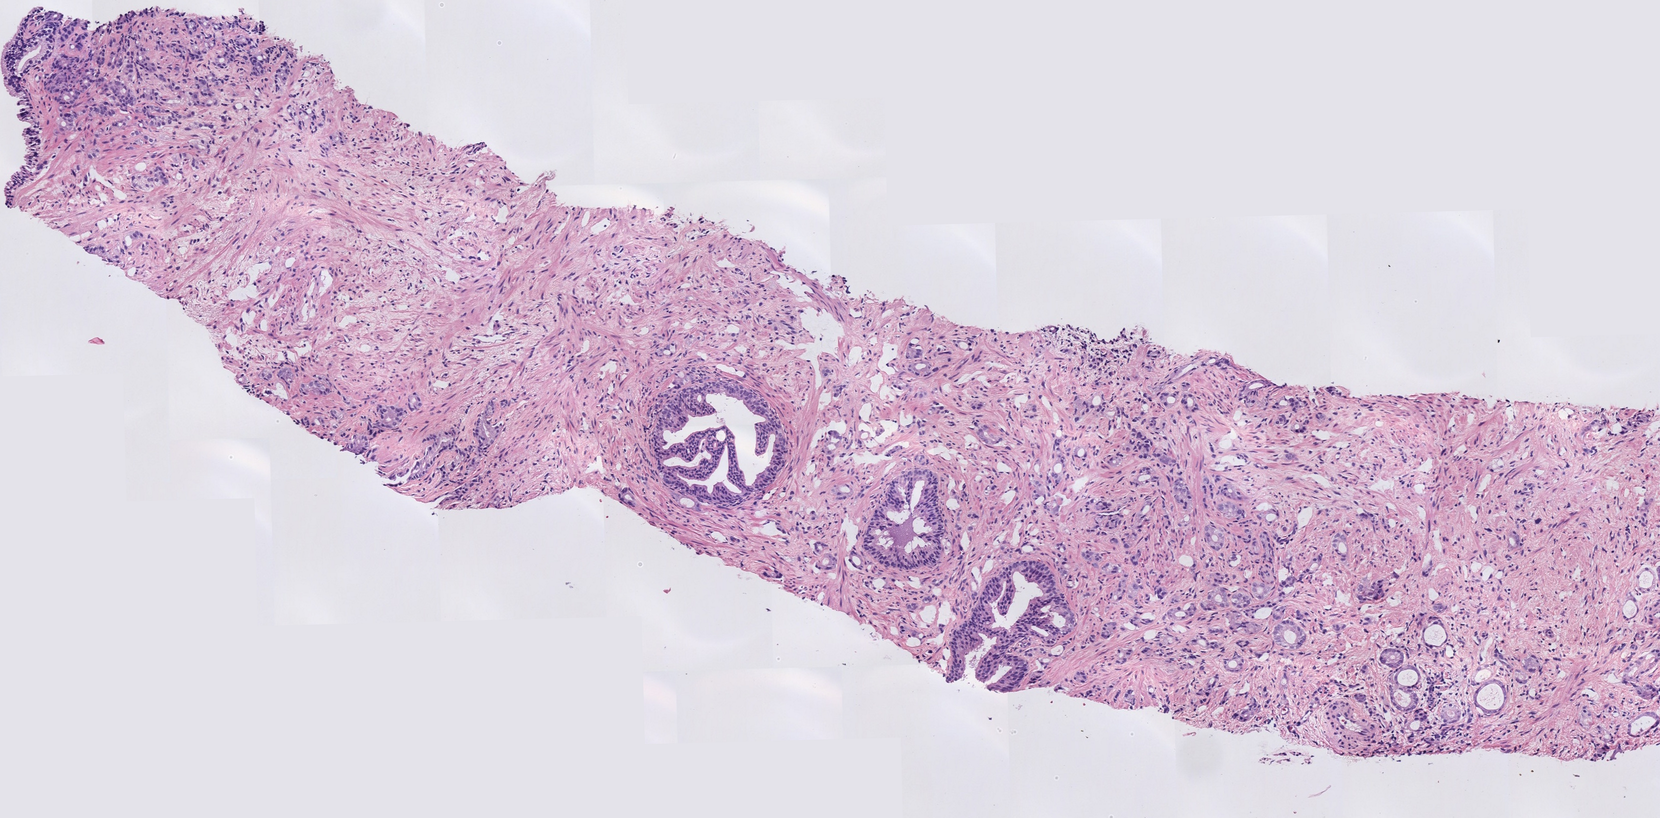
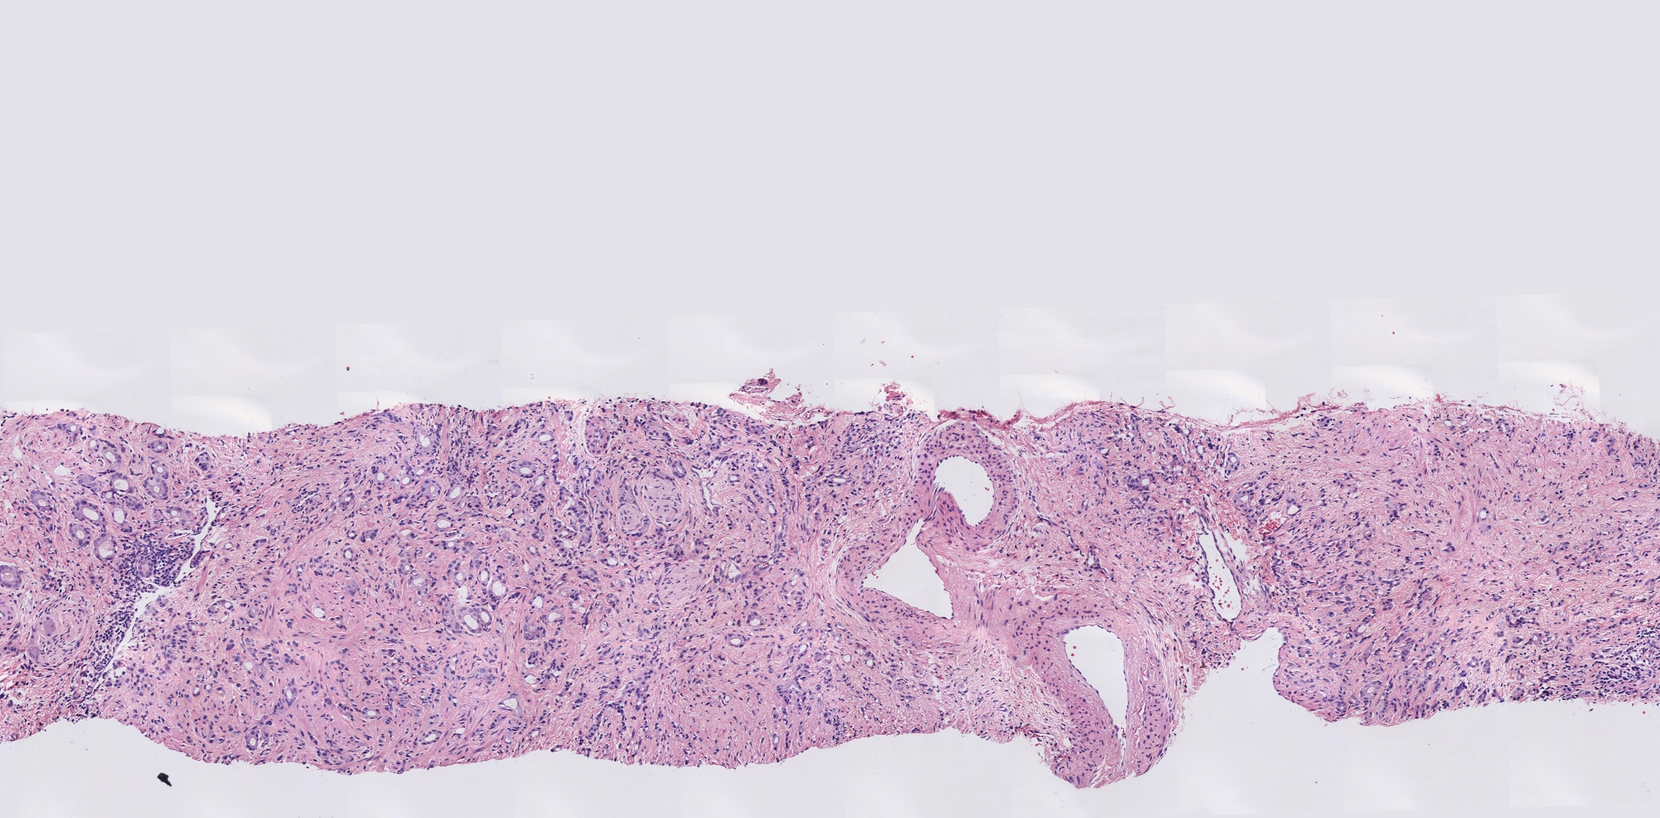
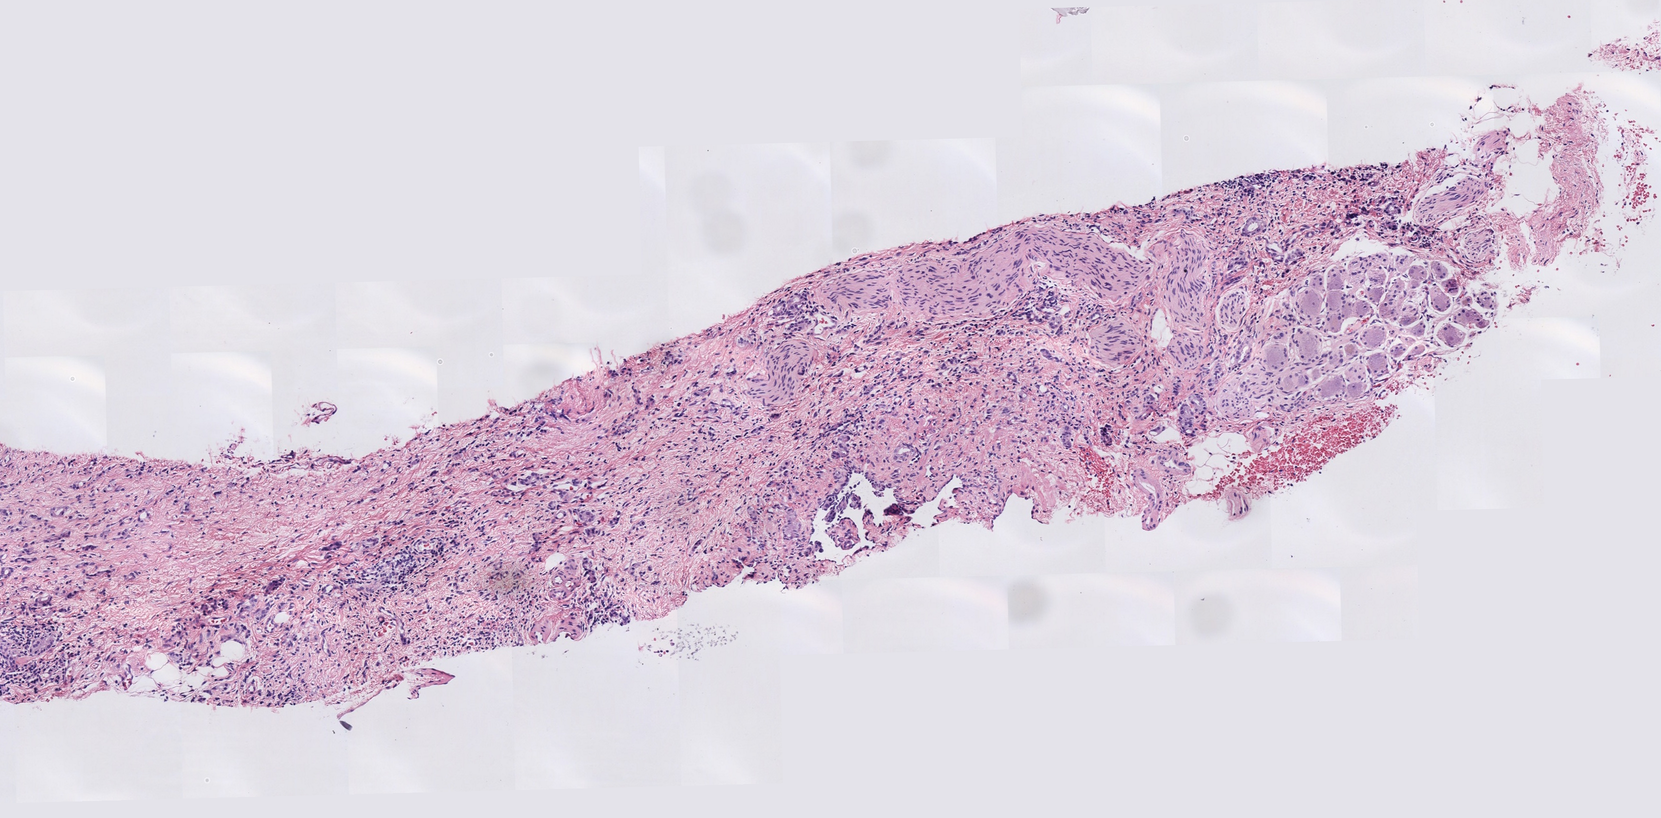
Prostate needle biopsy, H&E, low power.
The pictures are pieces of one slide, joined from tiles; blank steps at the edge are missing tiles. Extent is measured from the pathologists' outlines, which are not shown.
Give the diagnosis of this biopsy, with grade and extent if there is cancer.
Prostatic adenocarcinoma, Gleason score 5+3=8, grade group 4.
Carcinoma involves about 45% of the tissue.